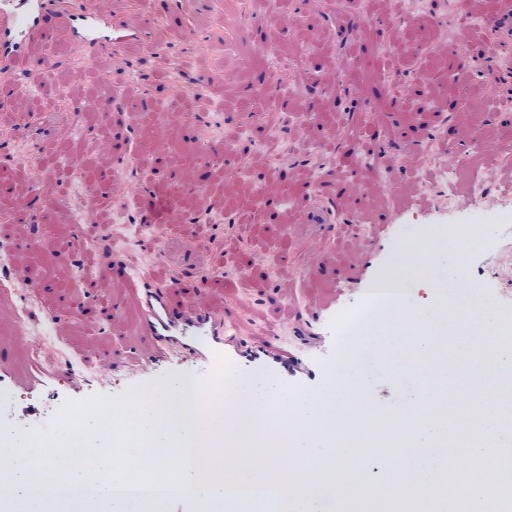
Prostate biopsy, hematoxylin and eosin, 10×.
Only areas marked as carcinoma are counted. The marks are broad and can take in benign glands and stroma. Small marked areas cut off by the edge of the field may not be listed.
Benign prostatic tissue; no carcinoma.